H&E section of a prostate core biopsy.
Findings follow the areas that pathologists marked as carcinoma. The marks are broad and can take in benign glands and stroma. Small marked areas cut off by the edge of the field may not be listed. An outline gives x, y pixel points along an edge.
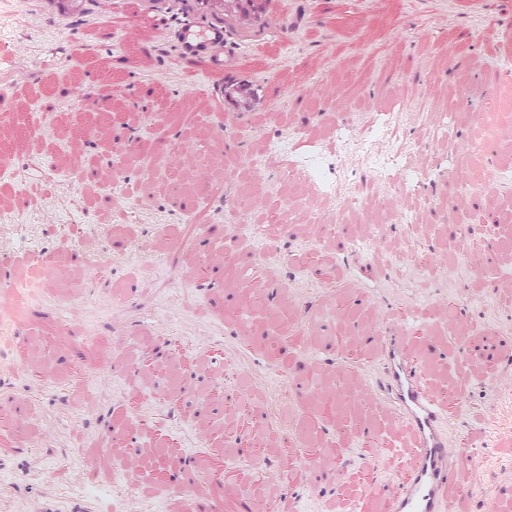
Adenocarcinoma, Gleason pattern 4 in under 5% of the tissue.
Pattern 4:
(189, 0) (209, 6) (245, 26) (262, 22) (271, 7) (270, 0)